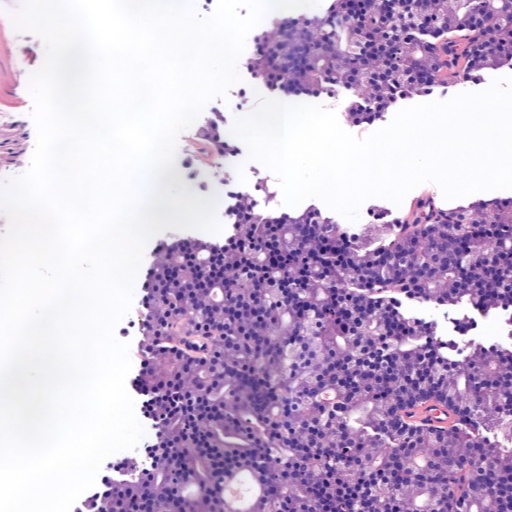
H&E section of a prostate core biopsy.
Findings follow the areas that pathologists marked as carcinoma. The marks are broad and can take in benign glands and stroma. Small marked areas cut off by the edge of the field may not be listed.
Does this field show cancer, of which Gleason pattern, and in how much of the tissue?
Yes: prostatic adenocarcinoma, Gleason pattern 4.
Pattern 4 in about 65% of the tissue.
There is a cribriform component.